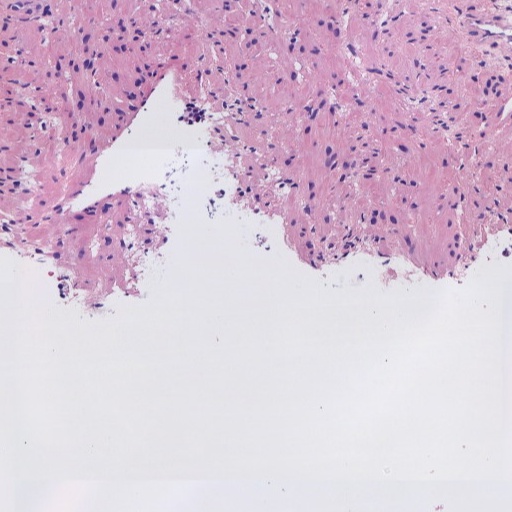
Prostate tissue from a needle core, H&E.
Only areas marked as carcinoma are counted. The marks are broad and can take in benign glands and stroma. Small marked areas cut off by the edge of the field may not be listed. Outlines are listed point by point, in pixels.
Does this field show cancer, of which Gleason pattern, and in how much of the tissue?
No carcinoma. Benign prostate.